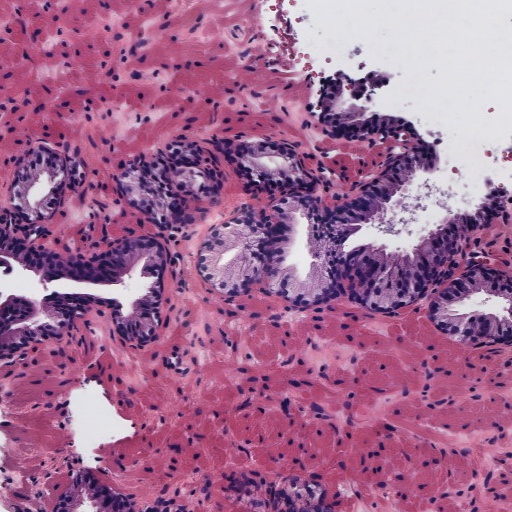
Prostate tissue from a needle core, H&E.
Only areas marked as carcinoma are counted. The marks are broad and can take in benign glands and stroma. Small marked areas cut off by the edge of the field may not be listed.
No carcinoma. Benign prostate.